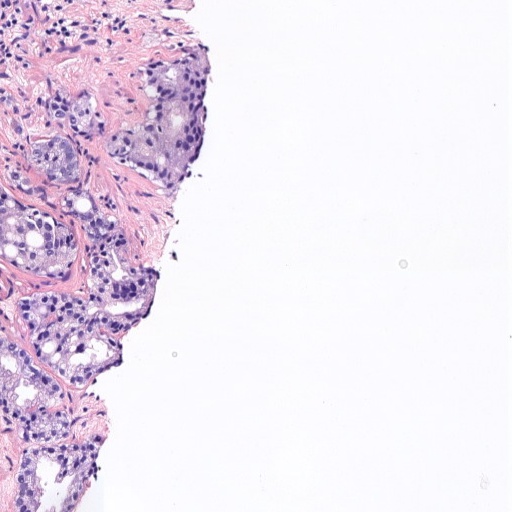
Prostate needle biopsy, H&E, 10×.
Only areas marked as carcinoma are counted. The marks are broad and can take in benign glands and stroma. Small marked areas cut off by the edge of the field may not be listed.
Adenocarcinoma of the prostate, Gleason pattern 4 in about 40% of the tissue.